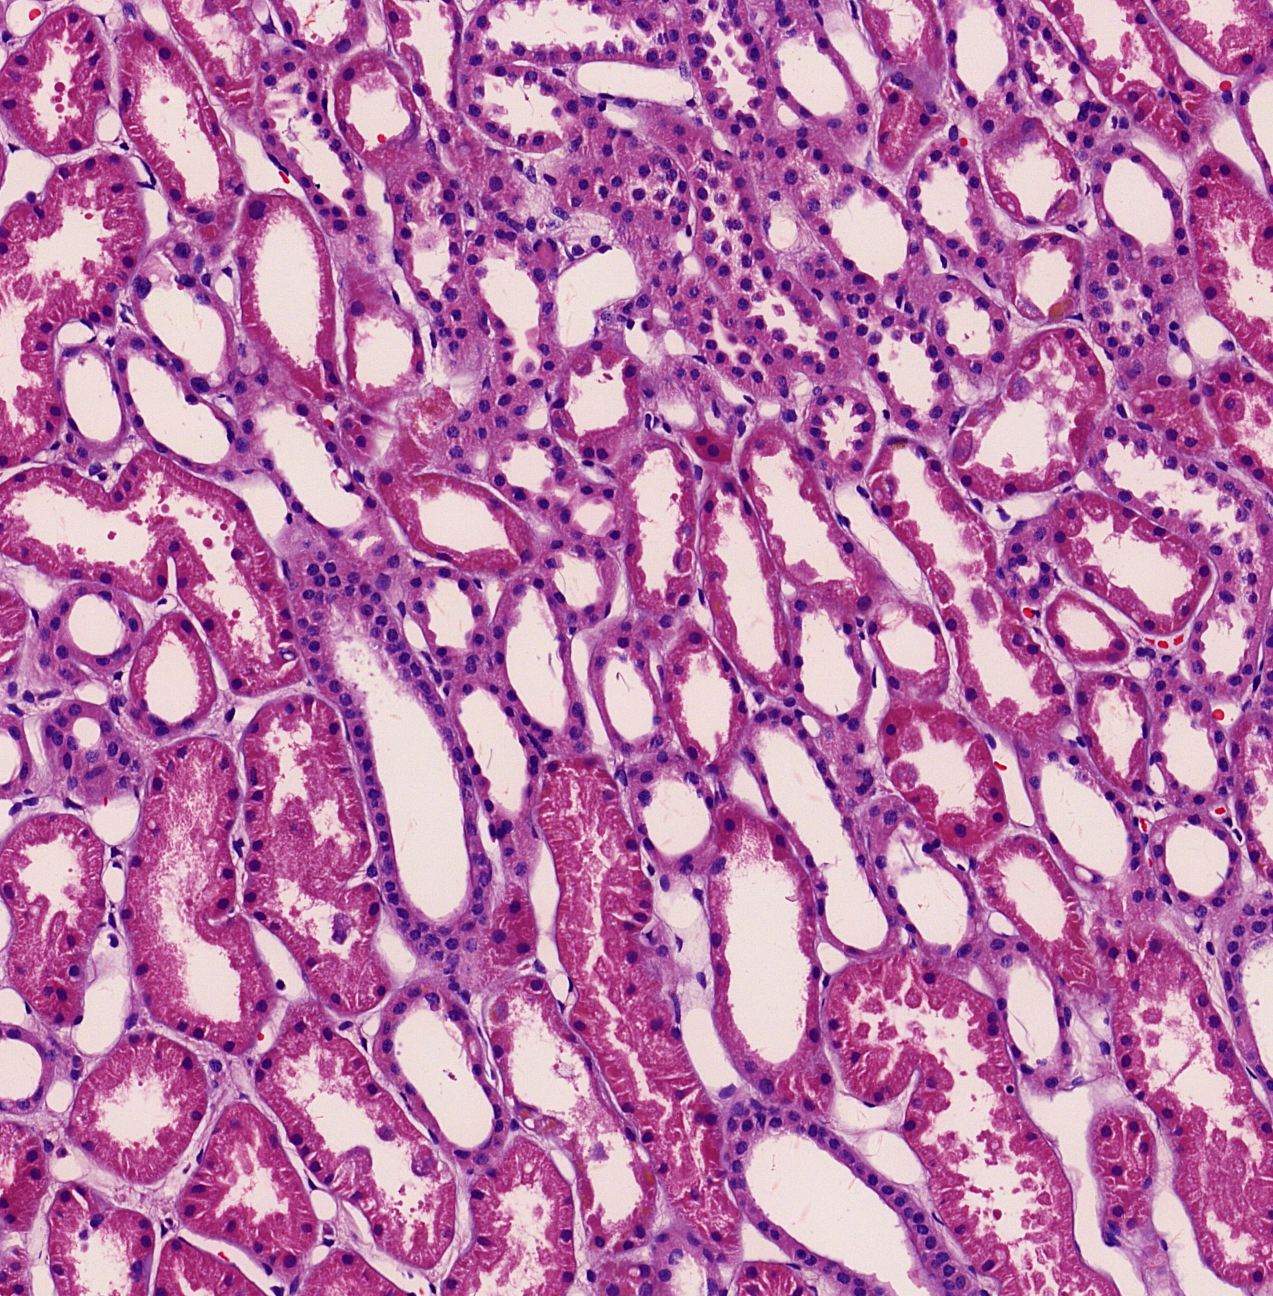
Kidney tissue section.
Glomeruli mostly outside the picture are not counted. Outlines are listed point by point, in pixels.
No glomeruli in this field.